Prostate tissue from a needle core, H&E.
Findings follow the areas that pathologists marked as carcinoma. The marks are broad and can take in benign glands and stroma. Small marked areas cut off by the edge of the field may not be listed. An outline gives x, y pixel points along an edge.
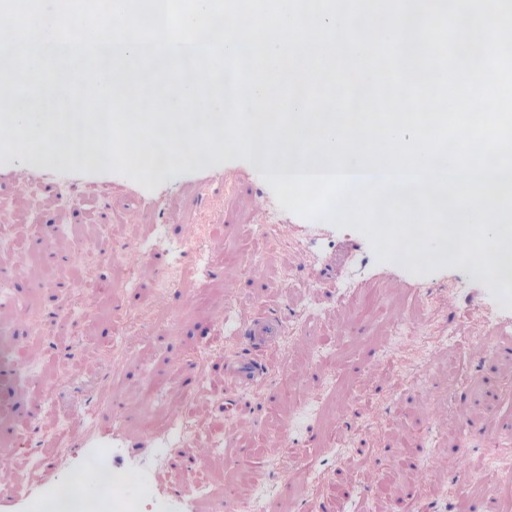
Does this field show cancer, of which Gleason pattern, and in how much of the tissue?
Benign prostatic tissue; no carcinoma.